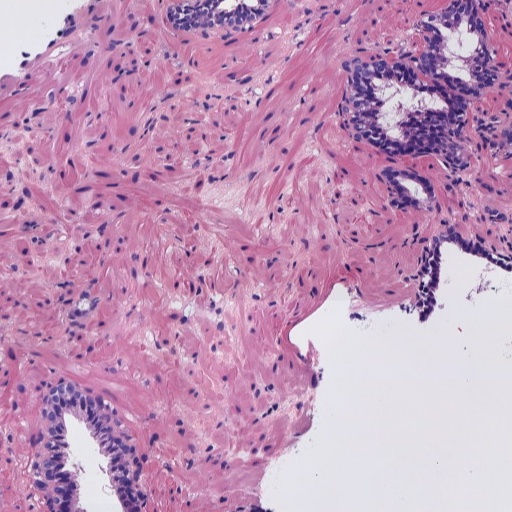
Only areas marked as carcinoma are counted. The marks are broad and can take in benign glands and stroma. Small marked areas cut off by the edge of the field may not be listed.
Prostate tissue from a needle core, H&E.
Benign prostatic tissue; no carcinoma.